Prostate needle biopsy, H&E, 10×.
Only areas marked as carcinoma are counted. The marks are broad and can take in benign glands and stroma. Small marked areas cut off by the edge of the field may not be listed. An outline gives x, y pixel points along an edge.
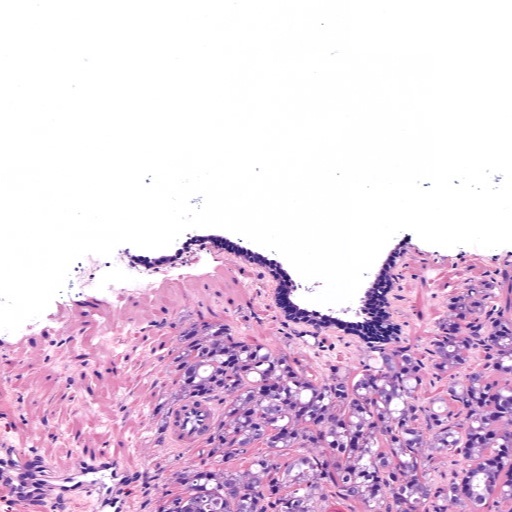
Adenocarcinoma of the prostate, Gleason pattern 4 in about 45% of the tissue.
No cribriform glands.
Pattern 4:
(501, 313) (463, 286) (408, 355) (366, 352) (351, 387) (337, 374) (306, 377) (290, 355) (217, 309) (178, 309) (176, 389) (209, 402) (215, 462) (188, 475) (160, 511) (511, 511) (511, 349) (494, 344)